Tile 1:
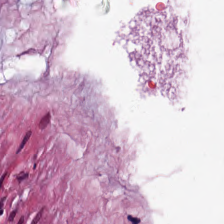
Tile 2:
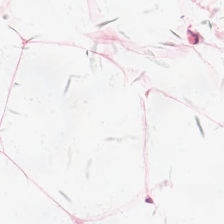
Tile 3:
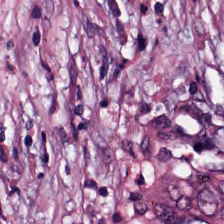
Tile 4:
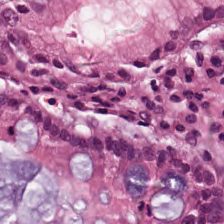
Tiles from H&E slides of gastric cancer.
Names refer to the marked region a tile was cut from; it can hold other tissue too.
Tile 1: mucus.
Tile 2: adipose tissue.
Tile 3: stroma.
Tile 4: normal mucosa.